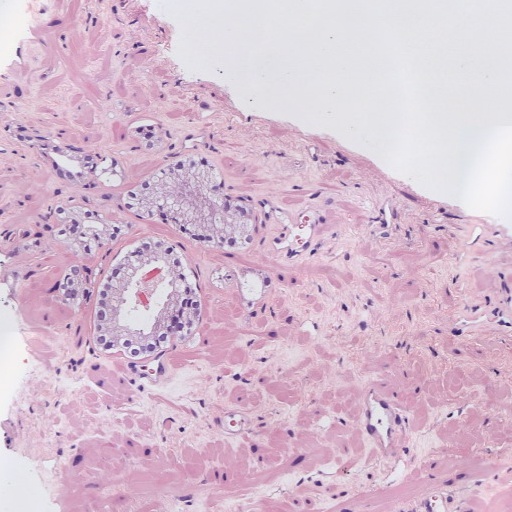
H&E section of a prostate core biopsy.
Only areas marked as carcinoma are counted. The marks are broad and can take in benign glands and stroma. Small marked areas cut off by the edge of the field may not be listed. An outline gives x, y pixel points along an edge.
Prostatic adenocarcinoma, Gleason pattern 3 in about 20% of the tissue.
Pattern 3:
(10, 121) (1, 130) (62, 180) (89, 179) (119, 195) (51, 208) (51, 216) (64, 224) (53, 231) (53, 239) (72, 244) (82, 256) (65, 266) (52, 302) (75, 316) (89, 301) (94, 303) (91, 340) (97, 352) (140, 362) (186, 343) (204, 313) (207, 284) (231, 290) (247, 304) (264, 300) (273, 275) (242, 261) (245, 248) (261, 237) (260, 204) (248, 188) (230, 185) (216, 157) (179, 157) (126, 186) (123, 178) (131, 164) (163, 156) (171, 146) (156, 115) (134, 117) (125, 127) (134, 147) (109, 155) (48, 135) (28, 120)